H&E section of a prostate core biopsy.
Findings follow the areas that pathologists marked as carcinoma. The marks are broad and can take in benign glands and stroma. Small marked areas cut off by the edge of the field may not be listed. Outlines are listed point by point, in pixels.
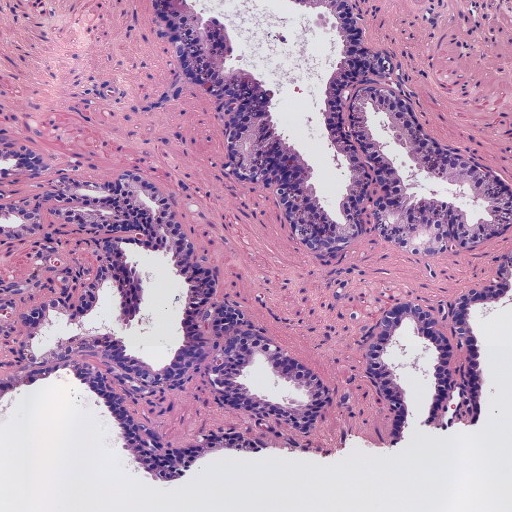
No carcinoma. Benign prostate.